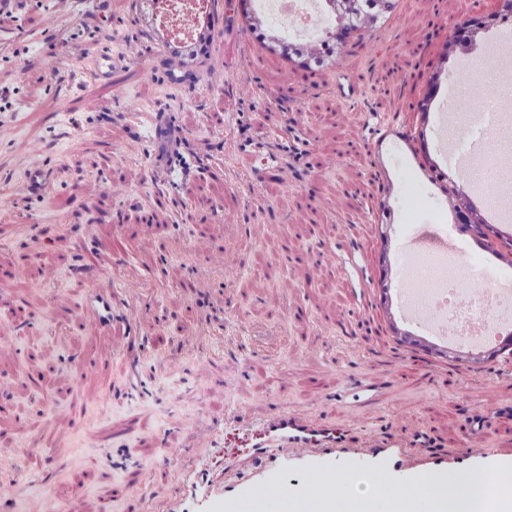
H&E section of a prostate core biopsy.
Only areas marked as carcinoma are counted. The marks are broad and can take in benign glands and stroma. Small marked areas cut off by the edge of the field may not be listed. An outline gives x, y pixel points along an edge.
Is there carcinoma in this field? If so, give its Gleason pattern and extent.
Yes: prostatic adenocarcinoma, Gleason patterns 3 and 4.
Pattern 3 in about 15% and pattern 4 in about 5% of the tissue.
Pattern 3:
511,0 498,0 453,32 429,79 415,132 386,127 378,135 387,184 378,219 380,320 402,351 485,366 511,349 511,279 497,281 491,268 480,268 475,287 453,283 434,299 411,299 394,284 397,185 386,144 403,146 425,180 425,196 442,201 448,214 447,229 425,221 402,245 456,259 463,270 472,266 470,253 481,252 495,267 511,271
Pattern 4:
135,0 140,25 158,42 161,53 157,65 164,80 181,88 178,95 201,84 203,80 194,69 206,64 217,32 218,0
177,99 173,99 168,106 158,107 157,110 155,111 151,130 152,162 155,167 163,174 166,174 172,168 172,164 175,157 174,113
235,3 241,26 258,46 289,68 316,75 342,58 355,31 385,31 403,0 265,0 279,17 278,31 265,28 265,9 257,0